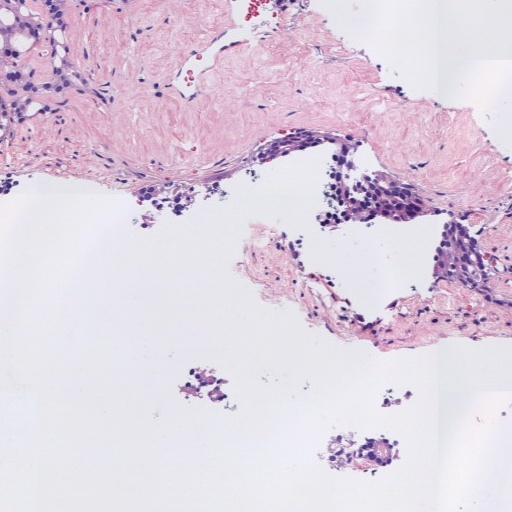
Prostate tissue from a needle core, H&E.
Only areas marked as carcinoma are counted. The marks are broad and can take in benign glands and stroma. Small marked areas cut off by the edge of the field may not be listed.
Prostatic adenocarcinoma, Gleason pattern 4 in about 25% of the tissue.